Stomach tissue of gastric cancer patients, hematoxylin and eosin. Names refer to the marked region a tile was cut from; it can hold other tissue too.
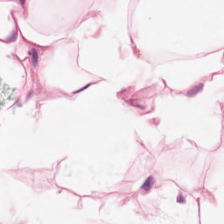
Tissue class: adipose tissue.
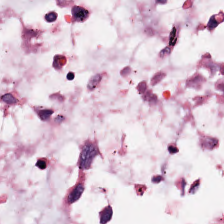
Tissue class: mucus.
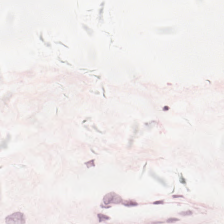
Tissue class: mucus.
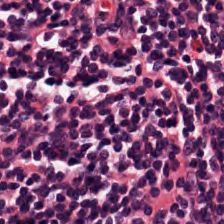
Tissue class: lymphocyte aggregate.